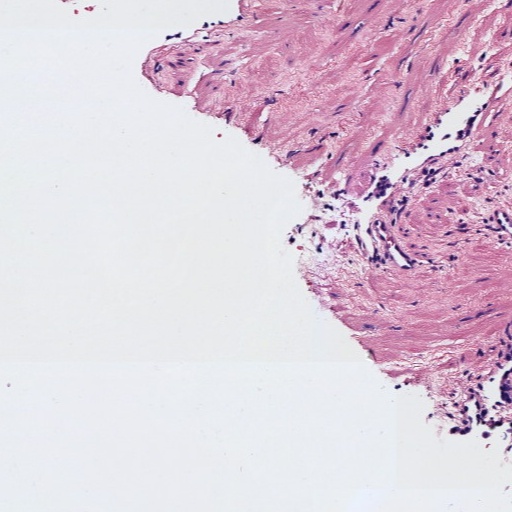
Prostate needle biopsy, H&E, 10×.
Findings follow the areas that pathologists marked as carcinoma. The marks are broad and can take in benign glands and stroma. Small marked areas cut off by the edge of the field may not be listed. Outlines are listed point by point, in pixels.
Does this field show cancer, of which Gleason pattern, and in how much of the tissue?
No carcinoma. Benign prostate.